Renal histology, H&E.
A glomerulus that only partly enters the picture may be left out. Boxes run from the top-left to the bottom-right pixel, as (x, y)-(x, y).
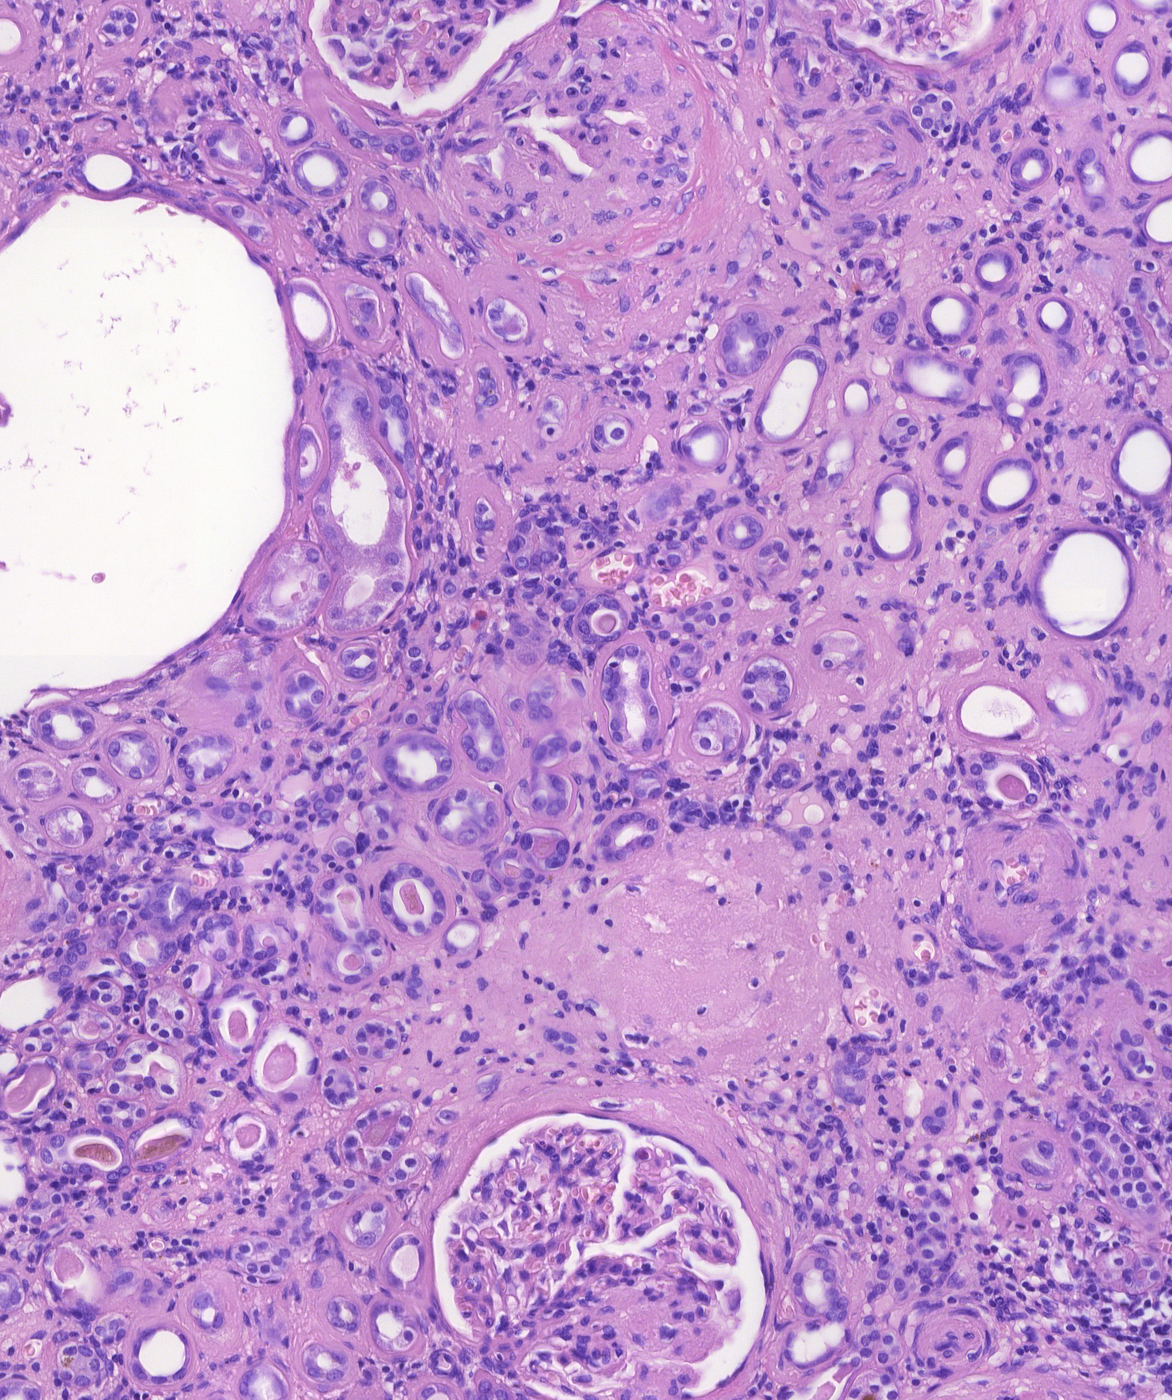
3 glomeruli, none sclerotic.
Non-sclerosed:
- (292, 0)-(565, 136) (cut by the edge)
- (419, 1106)-(782, 1399) (cut by the edge)
- (782, 0)-(1024, 79) (cut by the edge)